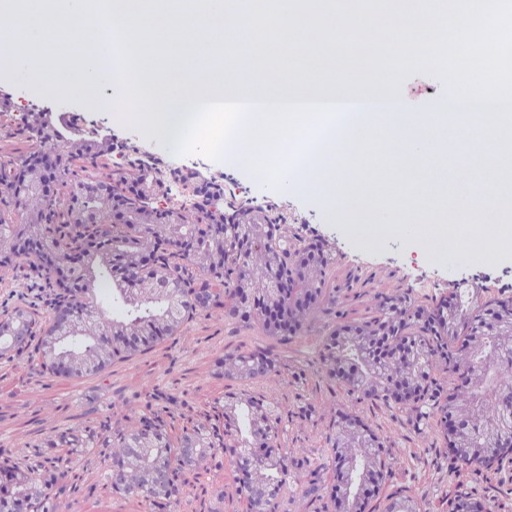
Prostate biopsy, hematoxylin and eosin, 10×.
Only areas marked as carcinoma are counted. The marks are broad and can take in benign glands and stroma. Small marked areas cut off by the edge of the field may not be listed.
Prostatic adenocarcinoma, Gleason pattern 4 in about 90% of the tissue.
No cribriform glands.